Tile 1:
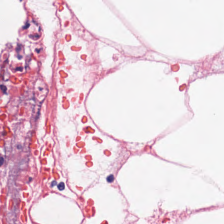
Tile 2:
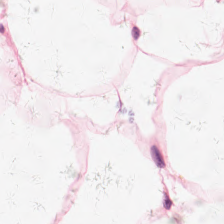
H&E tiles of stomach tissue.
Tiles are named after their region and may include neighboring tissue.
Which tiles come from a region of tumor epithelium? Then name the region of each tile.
None of them.
Tile 1: adipose tissue.
Tile 2: adipose tissue.